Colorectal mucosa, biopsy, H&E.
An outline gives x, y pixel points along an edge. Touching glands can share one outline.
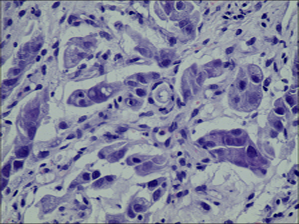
This is adenocarcinoma.
Tumor:
34,38 30,39 15,54 16,64 8,70 7,78 0,83 0,102 14,87 15,82 23,73 24,67 28,63 39,59 37,53 40,44
32,102 27,104 22,112 19,129 14,140 15,155 0,167 0,189 6,185 8,177 22,165 32,146 35,120 38,114 38,110
92,35 74,37 68,41 68,45 64,51 64,65 66,67 74,66 82,58 89,55 89,48 94,40
161,79 157,74 153,73 149,75 134,75 123,82 100,82 89,89 76,90 71,94 68,101 78,106 87,106 112,97 119,101 131,93 139,95 147,93 160,83
100,150 99,156 110,162 117,161 123,154 123,152 119,150 115,145 106,146
127,159 127,163 132,165 135,168 135,171 140,175 152,172 156,167 156,164 152,161 151,156 133,154
139,49 141,54 155,58 161,66 168,66 179,61 177,54 172,49 160,49 155,47 145,47
155,1 155,12 160,18 175,20 179,23 180,31 176,36 170,38 171,42 177,40 186,41 196,38 197,24 190,14 186,0
228,63 212,60 202,65 193,64 183,73 181,82 184,97 190,98 200,90 209,89 214,91 216,85 205,85 204,79 221,74
199,140 220,161 247,167 257,175 263,174 269,164 242,129 212,130
254,64 247,63 242,65 231,85 228,102 233,109 250,111 255,109 259,103 262,74 260,69
298,56 295,58 292,83 286,92 276,100 267,117 274,128 274,136 284,128 298,124